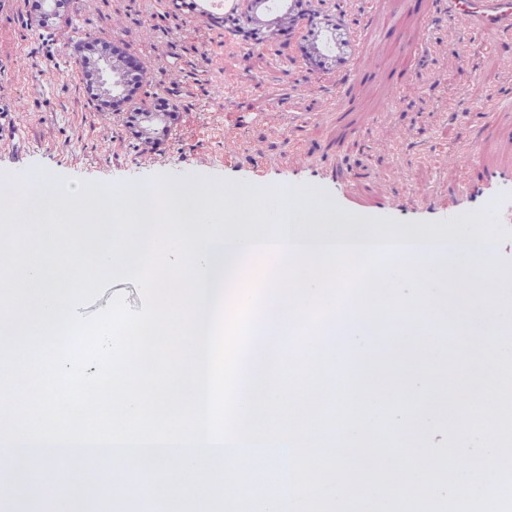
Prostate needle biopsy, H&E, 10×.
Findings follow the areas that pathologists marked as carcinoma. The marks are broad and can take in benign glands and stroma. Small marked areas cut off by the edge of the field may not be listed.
Prostatic adenocarcinoma, Gleason pattern 3 in about 20% of the tissue.